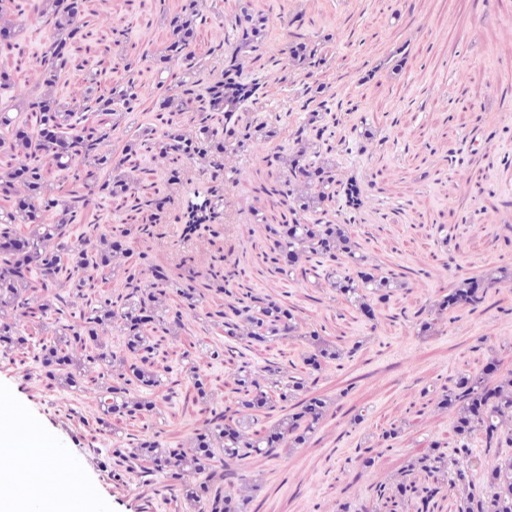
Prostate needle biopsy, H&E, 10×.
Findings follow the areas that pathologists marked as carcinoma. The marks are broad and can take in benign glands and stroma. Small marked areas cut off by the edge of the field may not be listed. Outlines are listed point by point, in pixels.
Diagnosis: adenocarcinoma
Gleason pattern 5: about 85% of the tissue
Pattern 5:
0,0 0,380 117,511 280,511 325,476 298,511 511,511 511,350 447,377 511,325 511,250 432,257 397,199 428,35 316,64 297,0